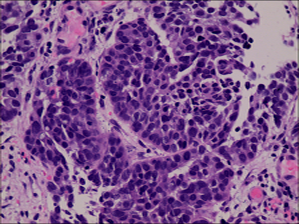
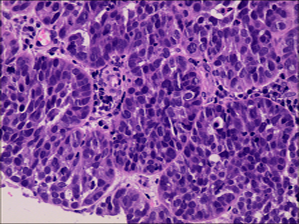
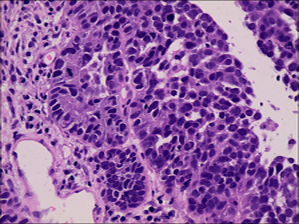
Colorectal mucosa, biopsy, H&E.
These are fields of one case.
This is adenocarcinoma.